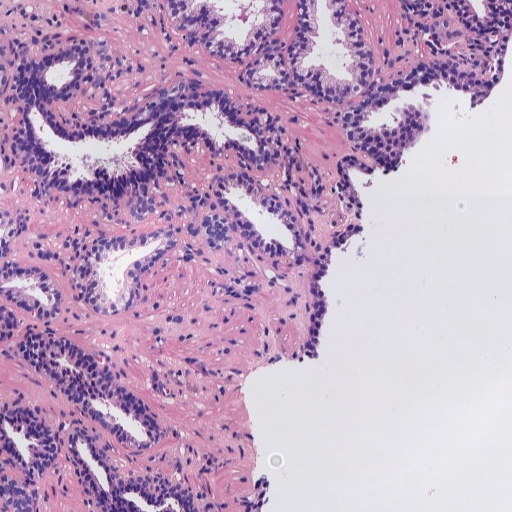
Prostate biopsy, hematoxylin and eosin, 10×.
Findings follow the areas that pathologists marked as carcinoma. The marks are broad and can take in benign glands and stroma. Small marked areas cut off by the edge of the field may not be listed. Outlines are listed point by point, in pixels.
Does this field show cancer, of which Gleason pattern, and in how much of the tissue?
Benign prostatic tissue; no carcinoma.